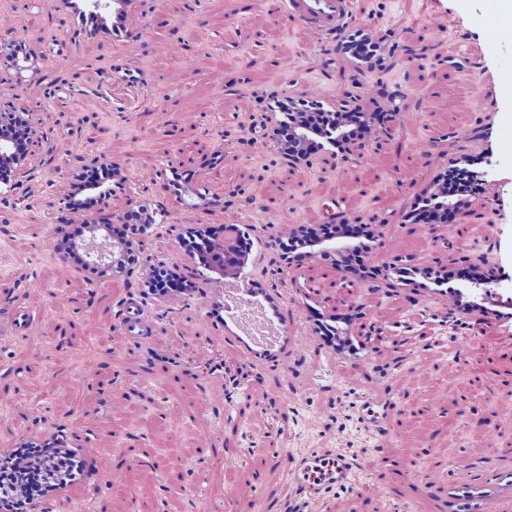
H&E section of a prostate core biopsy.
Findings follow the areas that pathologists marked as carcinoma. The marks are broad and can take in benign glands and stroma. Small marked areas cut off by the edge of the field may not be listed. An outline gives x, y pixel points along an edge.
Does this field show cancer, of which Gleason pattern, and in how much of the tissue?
Benign prostatic tissue; no carcinoma.